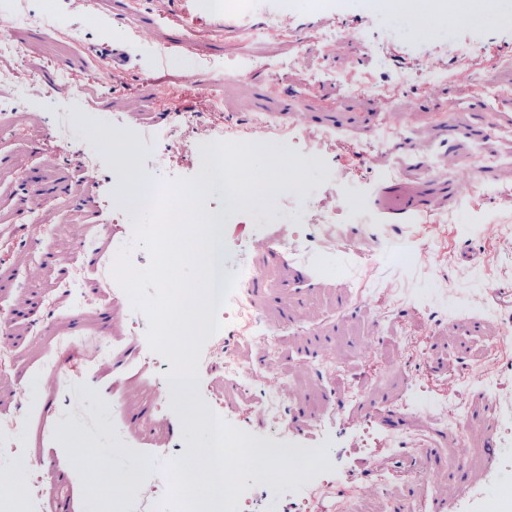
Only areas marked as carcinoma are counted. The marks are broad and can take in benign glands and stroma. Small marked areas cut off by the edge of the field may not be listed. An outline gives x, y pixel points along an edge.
Prostate biopsy, hematoxylin and eosin, 10×.
No carcinoma. Benign prostate.